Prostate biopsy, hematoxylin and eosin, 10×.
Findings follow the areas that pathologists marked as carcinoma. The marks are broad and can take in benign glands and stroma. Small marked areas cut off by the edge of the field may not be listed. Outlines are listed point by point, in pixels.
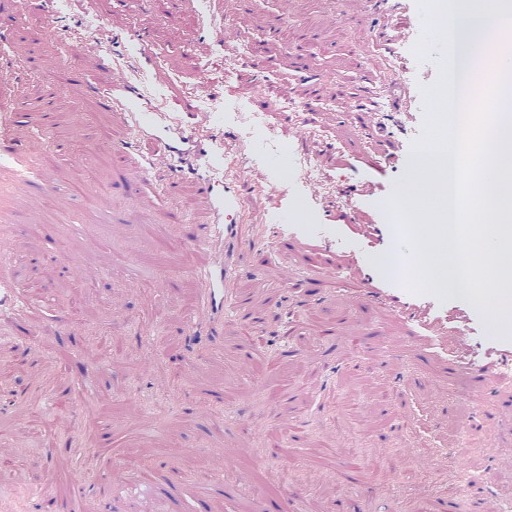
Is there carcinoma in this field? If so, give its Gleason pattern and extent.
No carcinoma. Benign prostate.